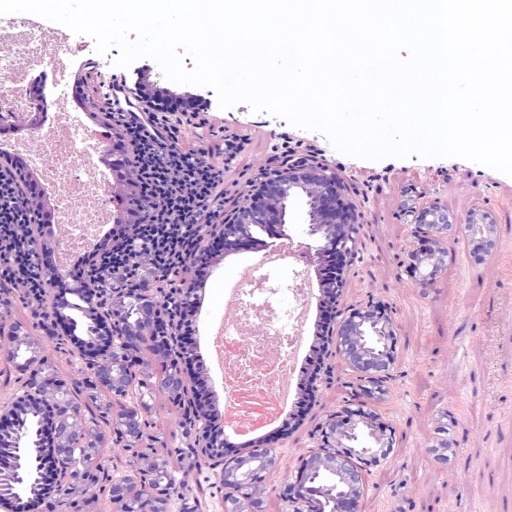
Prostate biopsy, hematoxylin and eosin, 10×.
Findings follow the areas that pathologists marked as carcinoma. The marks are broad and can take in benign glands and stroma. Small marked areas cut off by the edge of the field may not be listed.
Diagnosis: adenocarcinoma of the prostate
Gleason pattern 4: about 15% of the tissue
Gleason pattern 3: about 10% of the tissue
No cribriform glands.